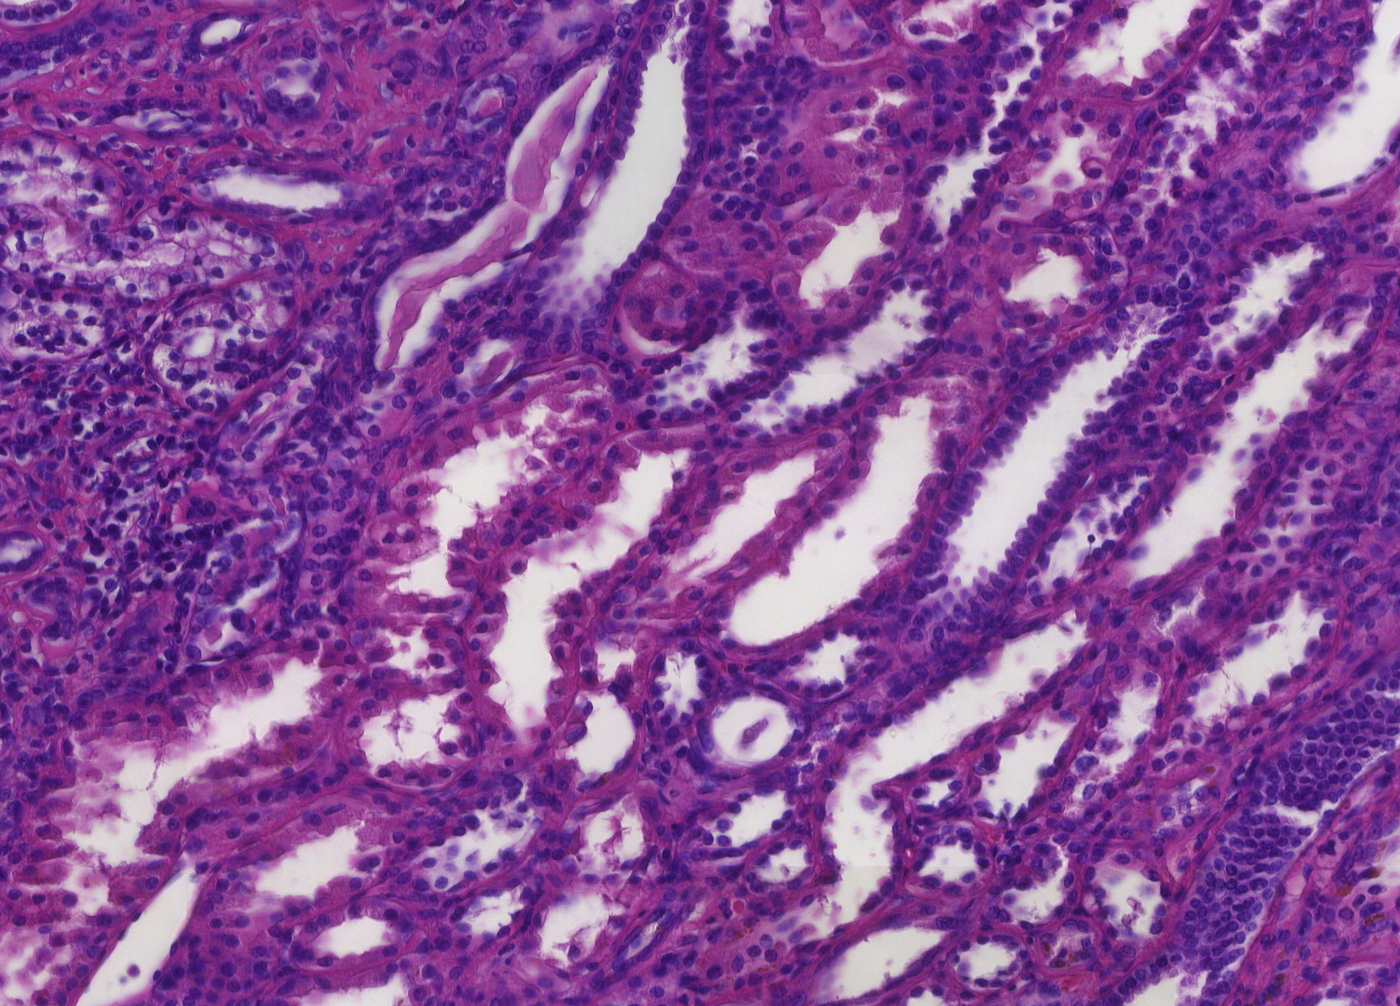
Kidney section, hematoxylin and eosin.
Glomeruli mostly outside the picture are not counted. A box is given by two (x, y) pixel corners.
No glomeruli in this field.